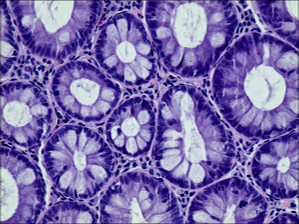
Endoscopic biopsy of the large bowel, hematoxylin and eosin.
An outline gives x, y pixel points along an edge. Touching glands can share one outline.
Findings: benign colorectal glands without dysplasia.
Glands:
0,0 0,76 3,76 16,58 17,47 12,38 13,27 5,1
1,85 0,136 24,146 32,146 46,137 51,123 50,110 38,89 19,82
0,146 0,223 34,223 44,203 40,169 21,153
11,0 27,48 53,59 64,58 84,43 103,0
39,222 96,223 96,218 92,210 83,203 56,202 47,210
64,125 42,150 43,165 55,186 66,196 91,196 110,175 113,157 97,133 76,125
61,66 54,73 52,88 55,99 67,114 85,121 98,120 114,106 119,86 97,68 77,61
117,13 99,27 93,51 109,74 125,84 141,84 155,76 151,43 133,15
101,200 100,223 182,223 175,198 166,186 142,172 119,175
138,97 128,99 115,109 106,127 108,142 131,156 149,149 154,123 152,101
146,0 146,20 160,59 182,76 206,73 232,39 236,17 231,1
179,84 165,92 159,105 154,154 170,181 195,188 231,169 234,147 231,132 195,86
266,203 251,185 232,177 196,195 188,223 263,223
245,34 214,73 217,106 245,136 274,136 298,128 298,52 270,35
298,133 269,141 253,157 252,174 257,184 270,195 283,198 298,194
256,0 260,16 282,38 298,47 298,2 296,0